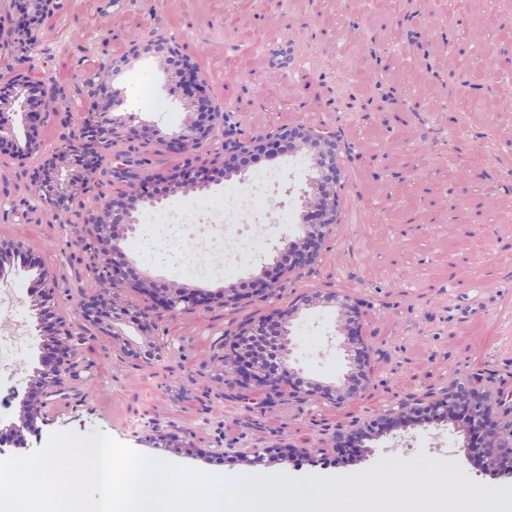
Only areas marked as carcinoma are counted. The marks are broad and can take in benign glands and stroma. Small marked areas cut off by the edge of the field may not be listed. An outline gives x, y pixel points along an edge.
H&E section of a prostate core biopsy.
No carcinoma. Benign prostate.